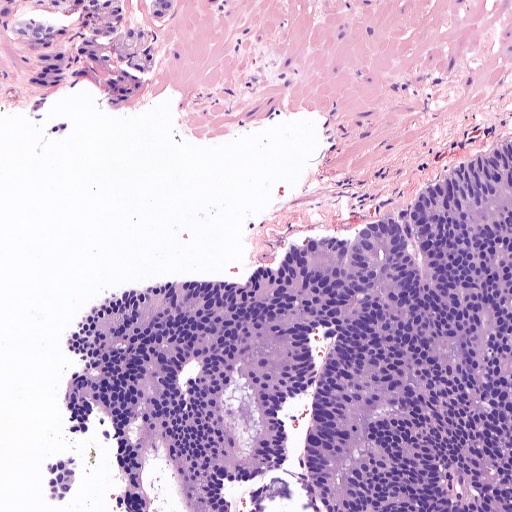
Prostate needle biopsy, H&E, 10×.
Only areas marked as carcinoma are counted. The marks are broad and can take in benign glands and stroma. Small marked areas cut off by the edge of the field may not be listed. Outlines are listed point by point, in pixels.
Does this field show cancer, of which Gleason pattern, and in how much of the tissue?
Yes: adenocarcinoma, Gleason pattern 4.
Pattern 4 in about 55% of the tissue.
Cribriform glands are present.
Pattern 4:
511,139 352,235 330,351 313,379 309,328 345,274 332,242 290,253 279,277 132,295 88,314 69,347 87,367 81,389 118,429 133,511 160,511 145,486 150,460 169,468 181,511 226,511 214,478 277,474 278,413 311,384 299,476 316,511 511,511